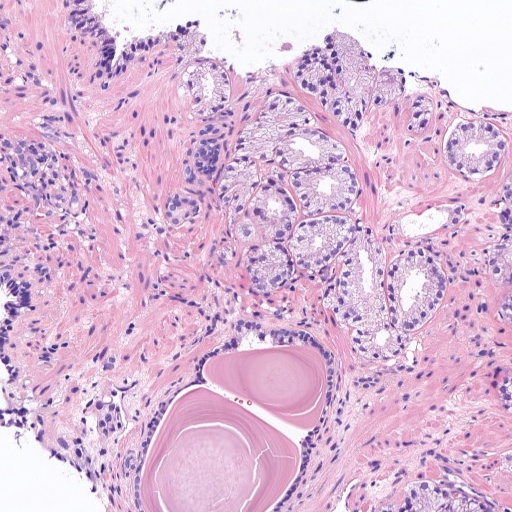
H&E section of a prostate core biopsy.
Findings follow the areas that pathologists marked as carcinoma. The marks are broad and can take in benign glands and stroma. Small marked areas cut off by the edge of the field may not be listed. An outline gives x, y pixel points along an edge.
Adenocarcinoma, Gleason pattern 3 in about 30% of the tissue.
Pattern 3:
(176, 61) (174, 115) (211, 122) (244, 114) (208, 179) (209, 214) (237, 301) (280, 305) (314, 284) (316, 313) (352, 367) (375, 379) (407, 376) (428, 364) (457, 314) (464, 240) (481, 207) (479, 229) (492, 246) (478, 271) (511, 336) (510, 125) (454, 114) (423, 148) (393, 153) (346, 137) (295, 90) (236, 91) (215, 59) (188, 53)